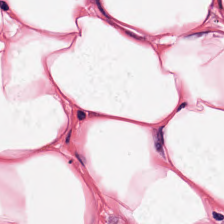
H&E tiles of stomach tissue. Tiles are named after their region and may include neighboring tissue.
Region of adipose tissue.
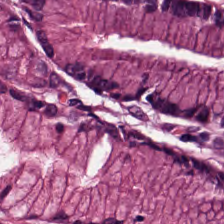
Region of normal gastric mucosa.
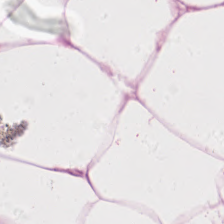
Region of adipose tissue.
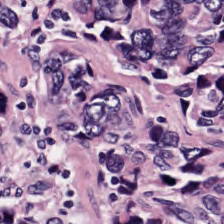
Region of tumor epithelium.
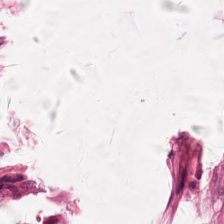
Region of mucin.
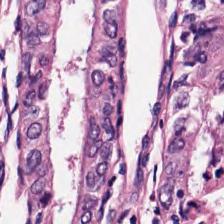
Region of tumor epithelium.